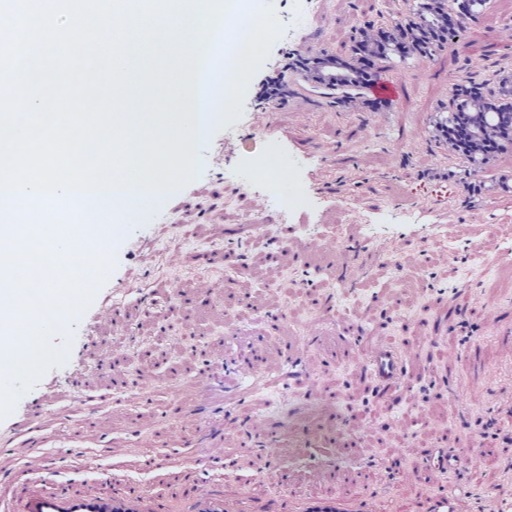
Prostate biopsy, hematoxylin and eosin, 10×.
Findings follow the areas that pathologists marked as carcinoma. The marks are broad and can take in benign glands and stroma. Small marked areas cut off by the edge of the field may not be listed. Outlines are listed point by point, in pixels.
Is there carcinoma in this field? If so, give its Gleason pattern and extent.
Yes: adenocarcinoma of the prostate, Gleason pattern 4.
Pattern 4 in about 10% of the tissue.
Cribriform pattern: absent.
Pattern 4:
276,69 297,85 398,100 450,157 499,157 490,182 511,198 511,0 407,0 371,31 322,39